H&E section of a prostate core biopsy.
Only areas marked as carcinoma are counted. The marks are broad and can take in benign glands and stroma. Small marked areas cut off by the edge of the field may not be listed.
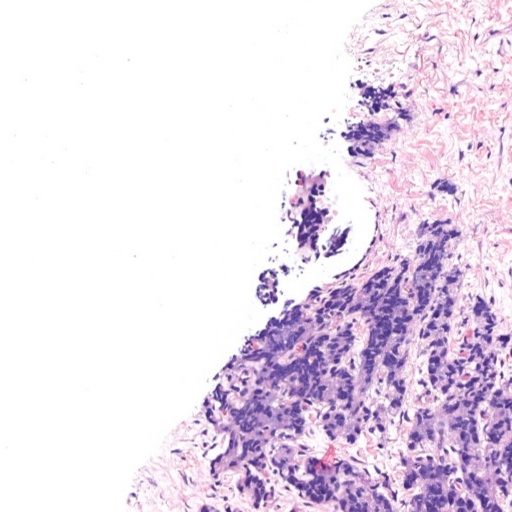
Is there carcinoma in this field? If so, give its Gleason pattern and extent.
Yes: adenocarcinoma of the prostate, Gleason pattern 5.
Pattern 5 in about 60% of the tissue.